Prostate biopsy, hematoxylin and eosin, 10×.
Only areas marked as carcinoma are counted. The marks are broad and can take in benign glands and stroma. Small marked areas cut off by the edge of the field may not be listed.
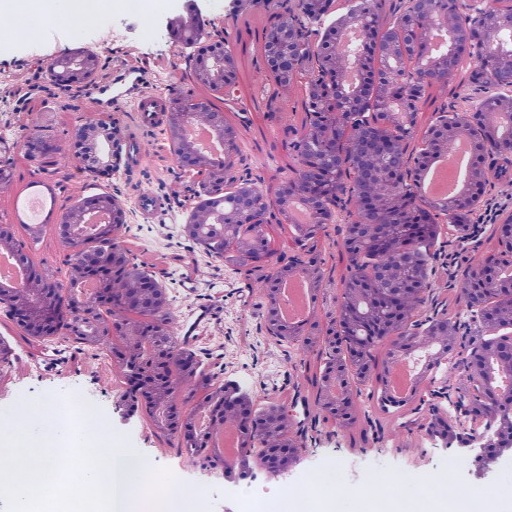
Prostatic adenocarcinoma, Gleason pattern 3 in nearly all of the tissue.